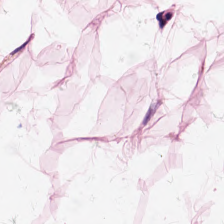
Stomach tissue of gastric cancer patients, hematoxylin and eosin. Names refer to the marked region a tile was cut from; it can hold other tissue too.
Tissue type: adipose tissue.
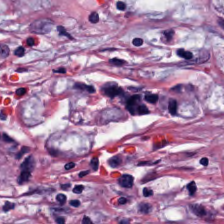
Tissue type: stroma.